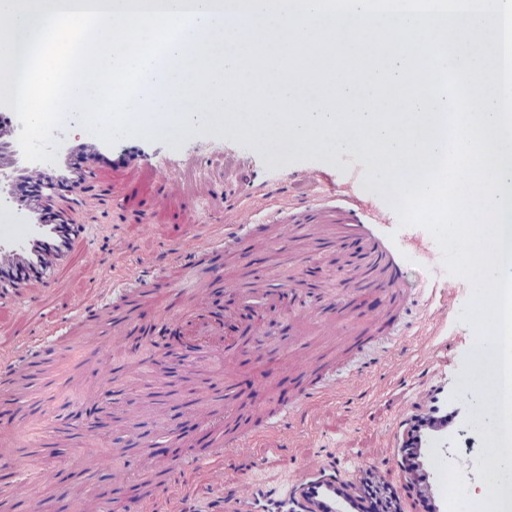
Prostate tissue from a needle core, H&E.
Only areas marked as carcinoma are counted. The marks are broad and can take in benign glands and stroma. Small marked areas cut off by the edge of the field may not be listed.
Benign prostatic tissue; no carcinoma.